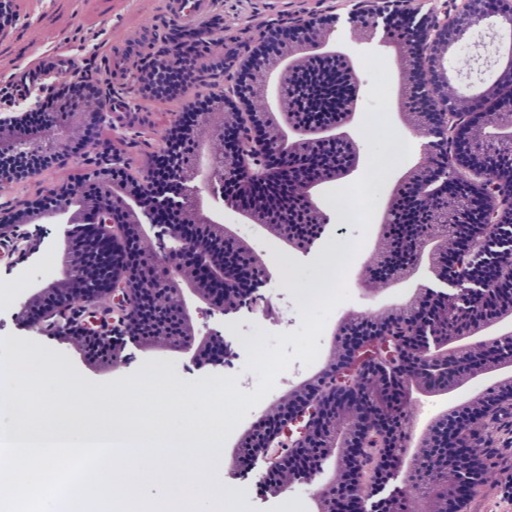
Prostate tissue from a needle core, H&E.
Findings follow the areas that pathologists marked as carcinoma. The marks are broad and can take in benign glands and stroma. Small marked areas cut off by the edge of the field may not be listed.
Adenocarcinoma of the prostate, Gleason pattern 4 in about 90% of the tissue.
No cribriform glands.